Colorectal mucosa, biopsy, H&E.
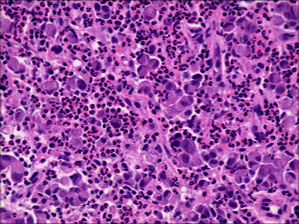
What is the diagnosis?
Colorectal adenocarcinoma.